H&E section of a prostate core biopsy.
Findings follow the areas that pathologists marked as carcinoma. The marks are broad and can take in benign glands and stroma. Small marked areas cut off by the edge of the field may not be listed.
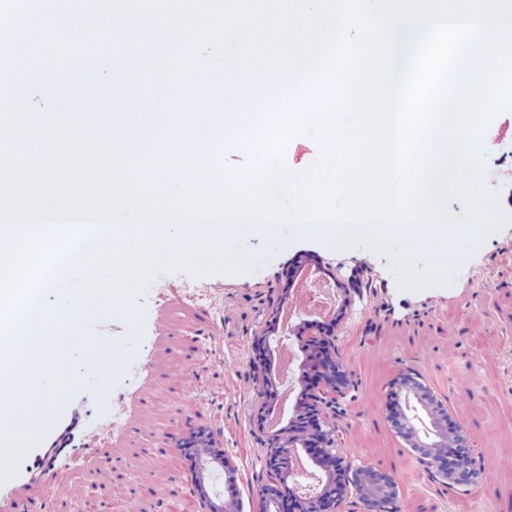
Prostatic adenocarcinoma, Gleason pattern 3 in about 40% of the tissue.